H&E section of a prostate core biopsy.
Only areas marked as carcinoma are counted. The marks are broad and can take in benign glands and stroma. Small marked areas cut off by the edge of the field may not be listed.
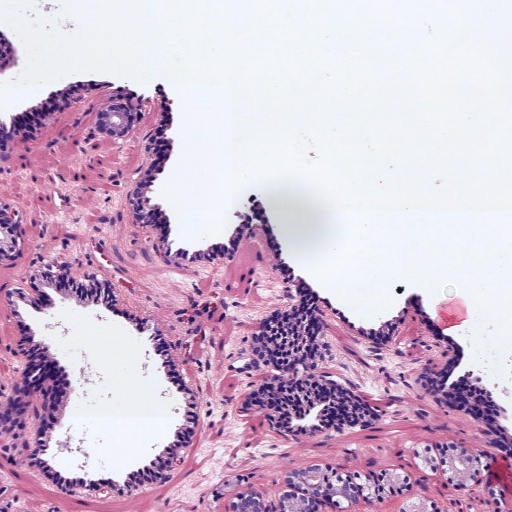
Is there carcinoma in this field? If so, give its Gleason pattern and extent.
Yes: prostatic adenocarcinoma, Gleason pattern 4.
Pattern 4 in about 5% of the tissue.
Cribriform pattern: absent.